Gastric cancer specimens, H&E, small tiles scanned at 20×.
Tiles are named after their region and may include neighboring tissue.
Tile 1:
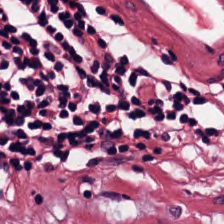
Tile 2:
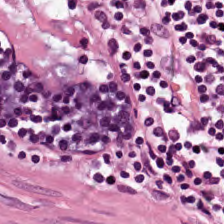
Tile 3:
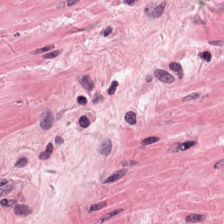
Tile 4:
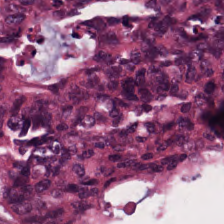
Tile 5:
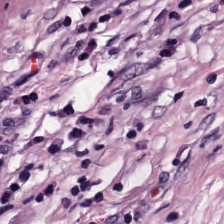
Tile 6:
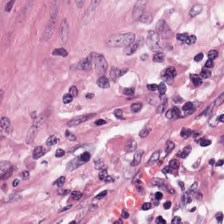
Tile 1: lymphocyte aggregate.
Tile 2: lymphocyte aggregate.
Tile 3: muscle.
Tile 4: tumor epithelium.
Tile 5: stroma.
Tile 6: stroma.